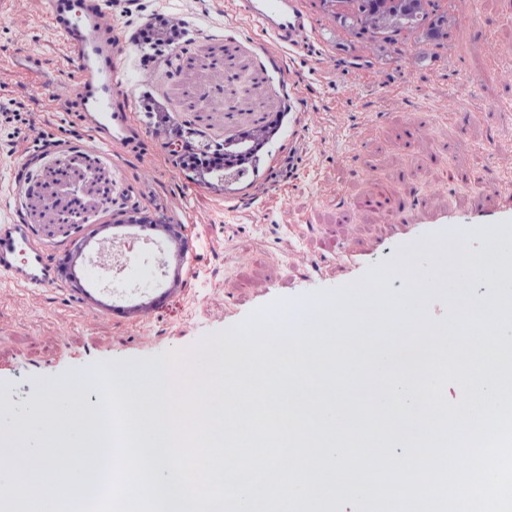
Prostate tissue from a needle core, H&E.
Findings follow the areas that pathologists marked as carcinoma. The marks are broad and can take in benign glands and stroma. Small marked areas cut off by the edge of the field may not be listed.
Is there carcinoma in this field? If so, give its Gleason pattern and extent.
Yes: adenocarcinoma, Gleason pattern 4.
Pattern 4 in about 20% of the tissue.
Cribriform pattern: absent.